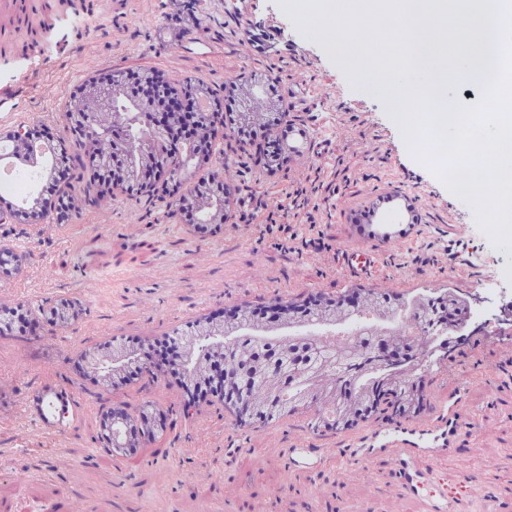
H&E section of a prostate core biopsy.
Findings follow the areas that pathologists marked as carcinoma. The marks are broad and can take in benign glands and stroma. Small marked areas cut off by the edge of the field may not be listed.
Prostatic adenocarcinoma, Gleason pattern 3 in about 25% and pattern 4 in about 10% of the tissue.